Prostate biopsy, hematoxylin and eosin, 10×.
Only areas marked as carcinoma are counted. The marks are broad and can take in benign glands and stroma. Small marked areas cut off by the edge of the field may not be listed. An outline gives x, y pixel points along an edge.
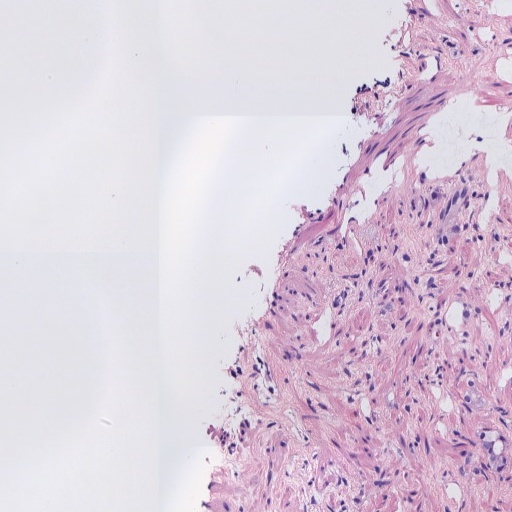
Diagnosis: adenocarcinoma of the prostate
Gleason pattern 4: under 5% of the tissue
Pattern 4:
464,377 460,380 460,388 466,394 461,400 463,408 479,420 470,433 476,447 469,452 465,450 458,456 458,472 476,477 489,485 491,476 502,478 511,468 511,412 491,404 481,393 475,378